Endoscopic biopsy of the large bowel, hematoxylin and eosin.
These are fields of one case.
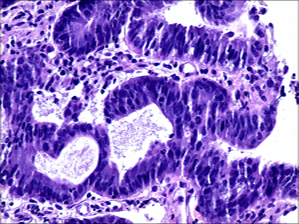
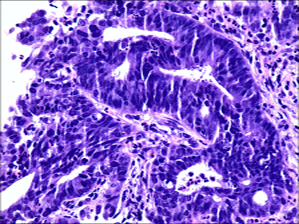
This is colorectal adenocarcinoma.